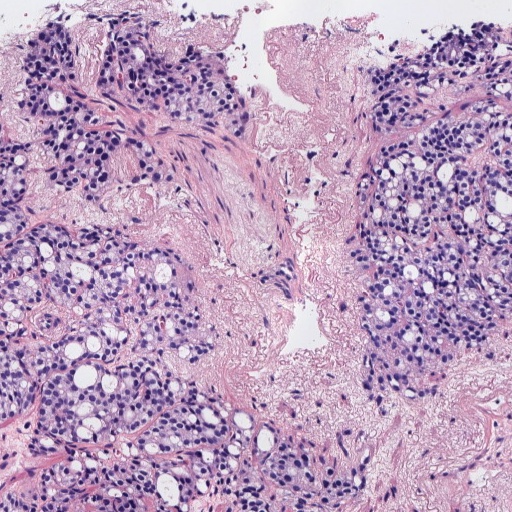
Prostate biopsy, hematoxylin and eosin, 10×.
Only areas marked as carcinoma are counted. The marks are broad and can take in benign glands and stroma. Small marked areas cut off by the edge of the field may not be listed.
Diagnosis: adenocarcinoma of the prostate
Gleason pattern 4: about 65% of the tissue
Cribriform pattern: absent.